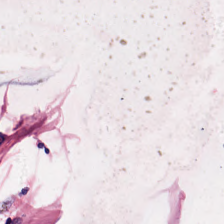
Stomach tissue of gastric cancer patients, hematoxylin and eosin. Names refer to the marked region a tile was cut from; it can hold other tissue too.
Region of mucus.